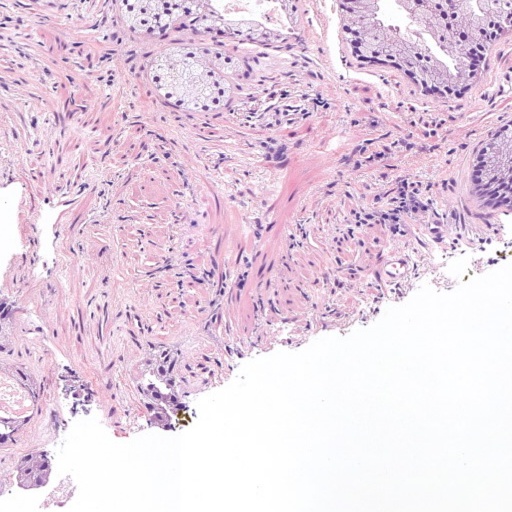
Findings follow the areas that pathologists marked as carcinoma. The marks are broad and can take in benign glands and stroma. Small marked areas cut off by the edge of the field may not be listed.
Prostate needle biopsy, H&E, 10×.
Adenocarcinoma, Gleason pattern 3 in about 5% of the tissue.